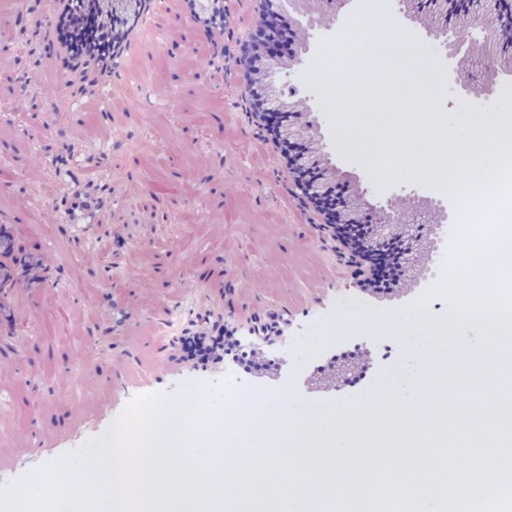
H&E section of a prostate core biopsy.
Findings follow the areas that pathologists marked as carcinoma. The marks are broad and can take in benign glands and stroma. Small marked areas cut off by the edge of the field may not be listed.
Prostatic adenocarcinoma, Gleason pattern 4 in under 5% of the tissue.